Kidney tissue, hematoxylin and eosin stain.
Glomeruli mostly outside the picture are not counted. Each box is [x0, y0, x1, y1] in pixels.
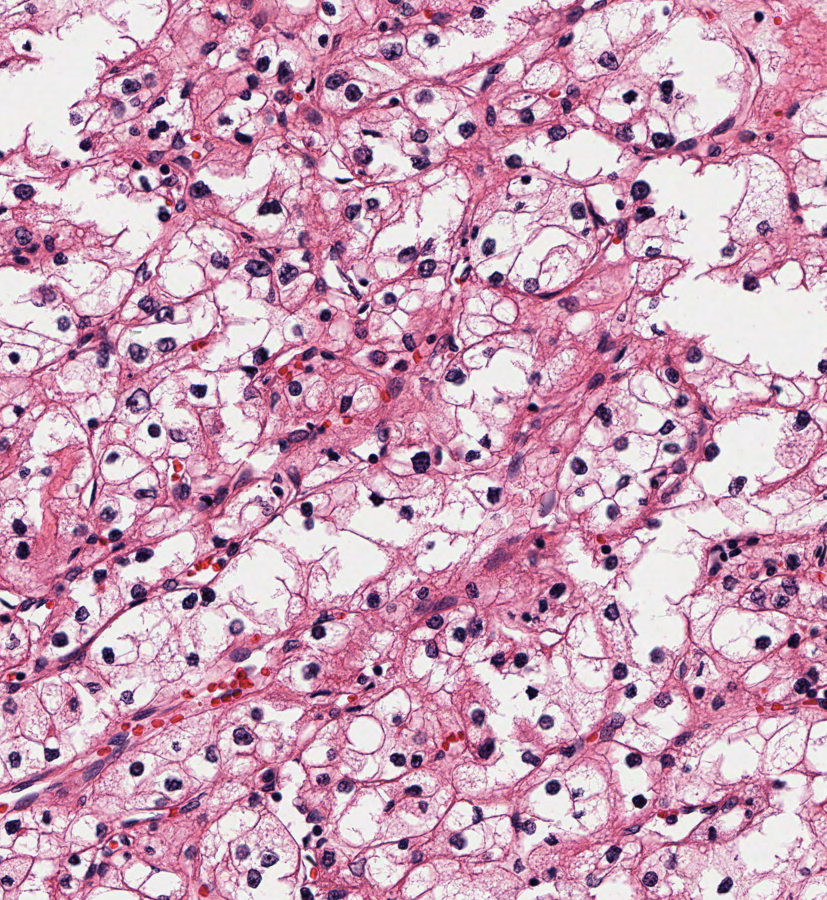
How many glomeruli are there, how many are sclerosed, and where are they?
No glomeruli in this field.